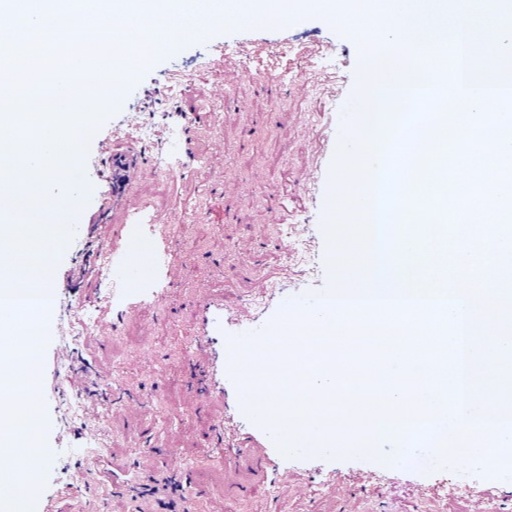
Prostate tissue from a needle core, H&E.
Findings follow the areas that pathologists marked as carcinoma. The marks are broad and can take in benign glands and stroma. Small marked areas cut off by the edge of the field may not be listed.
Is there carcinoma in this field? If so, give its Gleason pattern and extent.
No carcinoma. Benign prostate.